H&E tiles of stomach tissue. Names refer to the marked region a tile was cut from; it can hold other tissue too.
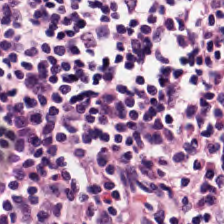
Region of lymphocyte aggregate.
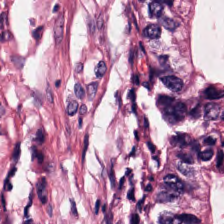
Region of tumor epithelium.